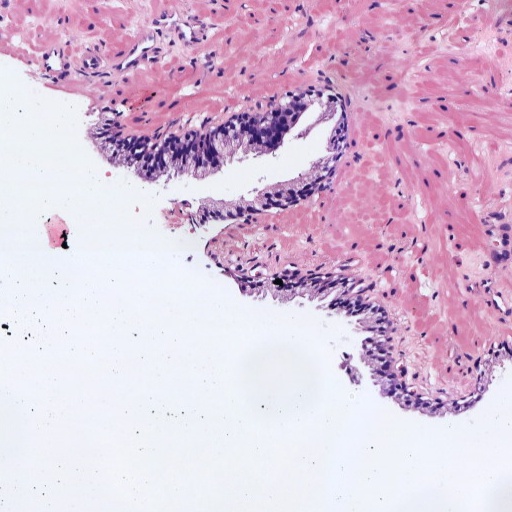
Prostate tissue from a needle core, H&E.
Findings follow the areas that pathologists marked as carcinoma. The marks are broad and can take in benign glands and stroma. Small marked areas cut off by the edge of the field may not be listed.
No carcinoma. Benign prostate.